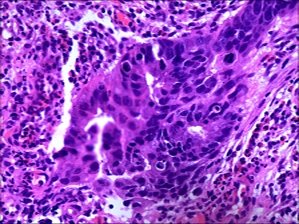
H&E section of a colorectal biopsy at high power.
The findings are those of adenocarcinoma.